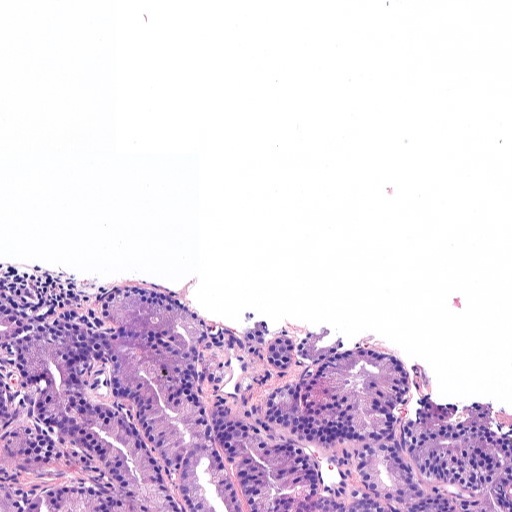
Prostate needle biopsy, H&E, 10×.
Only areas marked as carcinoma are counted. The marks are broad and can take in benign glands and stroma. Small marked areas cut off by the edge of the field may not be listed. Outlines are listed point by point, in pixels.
Adenocarcinoma, Gleason pattern 4 in about 80% of the tissue.
Pattern 4:
(0, 302) (0, 511) (511, 511) (511, 445) (408, 415) (386, 357) (231, 407) (218, 334) (158, 291) (43, 323)